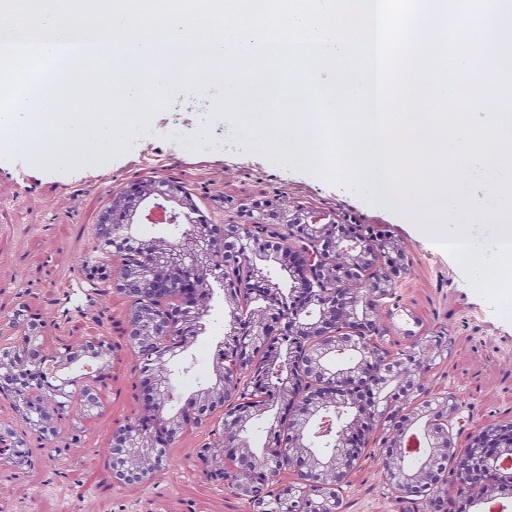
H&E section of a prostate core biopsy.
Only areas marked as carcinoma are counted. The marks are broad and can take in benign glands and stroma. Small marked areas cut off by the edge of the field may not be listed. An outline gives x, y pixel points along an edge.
Diagnosis: prostatic adenocarcinoma
Gleason pattern 3: about 80% of the tissue
Pattern 3:
(2, 319) (11, 481) (56, 472) (134, 375) (140, 408) (102, 459) (105, 511) (338, 511) (360, 488) (383, 511) (511, 511) (511, 410) (464, 416) (442, 379) (456, 341) (411, 299) (411, 246) (380, 219) (161, 173) (98, 219) (54, 308) (27, 295)